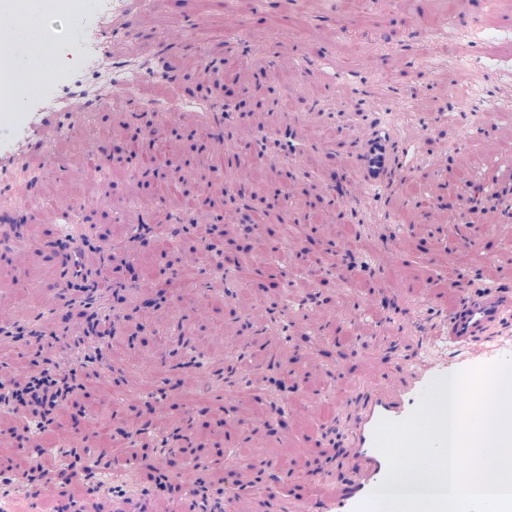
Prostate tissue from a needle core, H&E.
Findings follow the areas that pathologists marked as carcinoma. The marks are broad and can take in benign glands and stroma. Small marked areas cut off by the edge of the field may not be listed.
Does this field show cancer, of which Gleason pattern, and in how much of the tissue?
No carcinoma. Benign prostate.